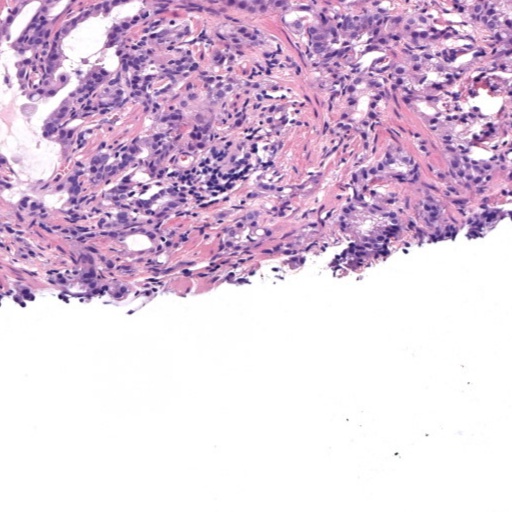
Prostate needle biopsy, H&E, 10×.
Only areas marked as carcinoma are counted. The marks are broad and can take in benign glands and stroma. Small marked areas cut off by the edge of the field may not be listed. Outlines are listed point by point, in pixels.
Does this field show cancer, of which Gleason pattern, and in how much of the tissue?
Yes: adenocarcinoma of the prostate, Gleason pattern 4.
Pattern 4 in about 25% of the tissue.
Pattern 4:
(299, 0) (287, 33) (332, 96) (332, 127) (357, 156) (359, 188) (338, 228) (347, 251) (394, 246) (407, 224) (436, 229) (444, 209) (494, 192) (499, 174) (459, 147) (442, 104) (480, 58) (471, 36) (435, 30) (430, 18) (416, 16) (415, 0)